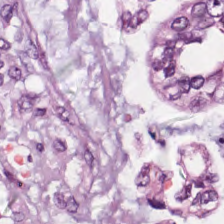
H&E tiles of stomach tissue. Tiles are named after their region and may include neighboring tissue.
Tissue class: tumor epithelium.